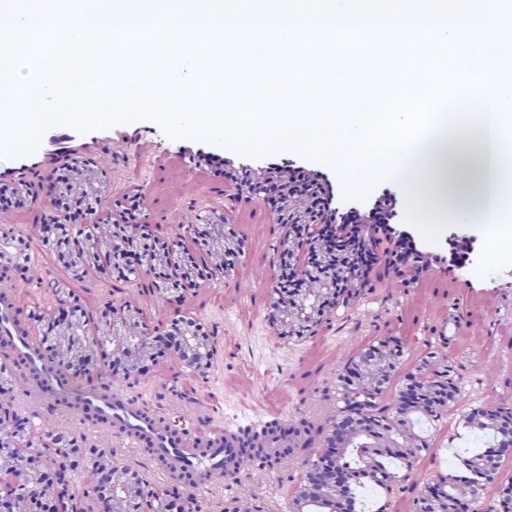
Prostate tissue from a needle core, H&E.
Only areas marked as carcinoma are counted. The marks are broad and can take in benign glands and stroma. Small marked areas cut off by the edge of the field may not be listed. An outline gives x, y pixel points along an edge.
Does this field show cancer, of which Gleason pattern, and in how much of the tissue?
Yes: adenocarcinoma, Gleason pattern 4.
Pattern 4 in about 50% of the tissue.
Pattern 4:
0,360 0,511 279,511 253,496 209,502 148,482 35,403
0,178 0,217 40,209 37,281 24,296 23,317 37,355 55,372 90,382 136,379 170,356 193,372 221,358 220,334 195,299 244,271 255,251 253,235 221,202 201,195 164,215 137,175 96,149 58,159 38,185
354,337 330,359 322,416 284,483 284,511 470,511 511,457 511,409 473,401 474,364 454,345 416,352 404,333 387,326